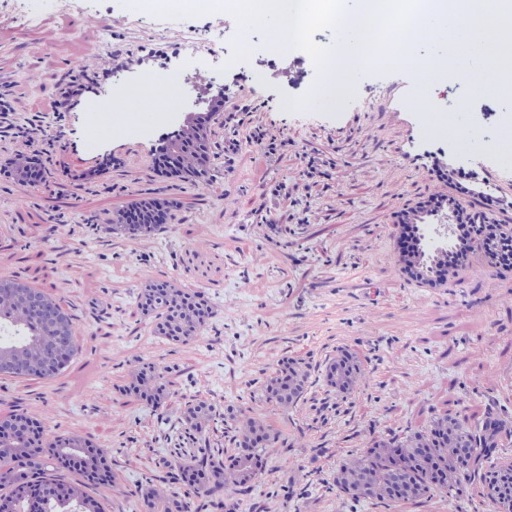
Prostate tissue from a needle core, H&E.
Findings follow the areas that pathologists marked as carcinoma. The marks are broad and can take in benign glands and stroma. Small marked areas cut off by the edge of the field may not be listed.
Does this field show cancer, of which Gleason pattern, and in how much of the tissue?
Yes: adenocarcinoma, Gleason pattern 3.
Pattern 3 in about 35% of the tissue.